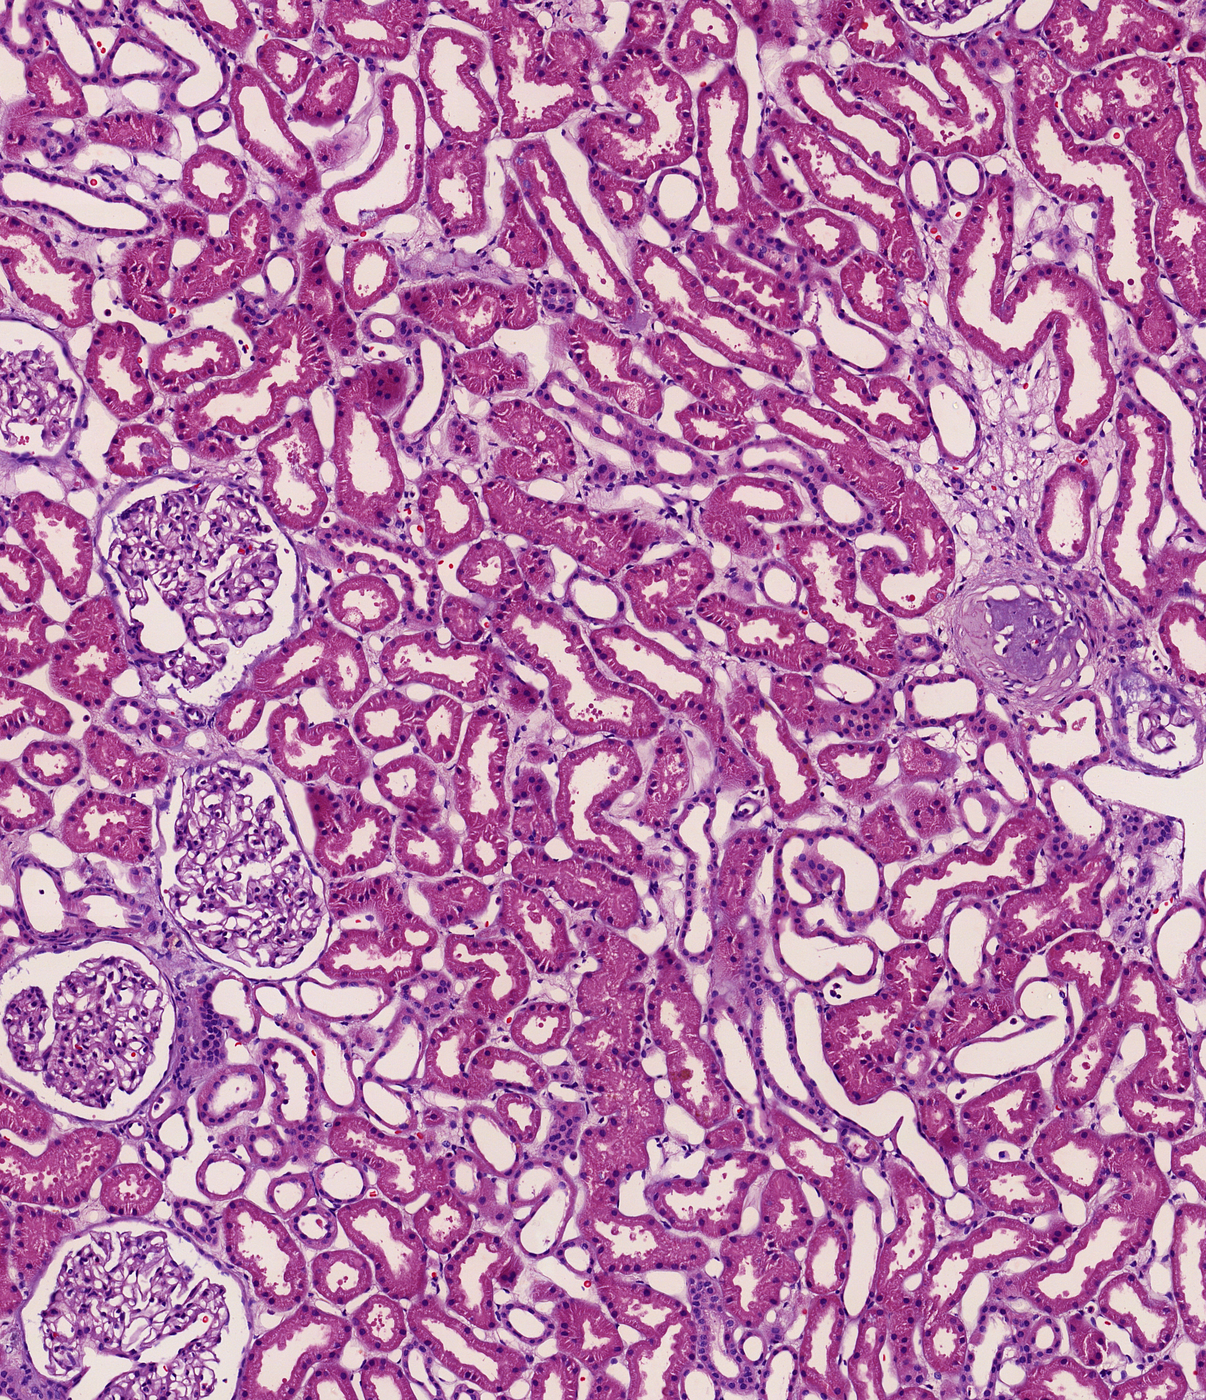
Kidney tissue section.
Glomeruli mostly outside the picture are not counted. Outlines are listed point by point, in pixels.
5 glomeruli, none sclerotic.
Non-sclerosed:
- (26, 943) (0, 968) (1, 1075) (81, 1124) (138, 1116) (182, 1080) (187, 1020) (174, 970) (135, 928) (79, 922) (cut by the edge)
- (47, 1247) (24, 1298) (30, 1354) (78, 1399) (241, 1394) (255, 1333) (234, 1262) (202, 1216) (130, 1204) (89, 1214) (cut by the edge)
- (134, 479) (102, 498) (86, 529) (101, 561) (115, 568) (125, 641) (139, 673) (171, 697) (204, 702) (234, 691) (288, 642) (298, 608) (295, 567) (274, 506) (241, 479) (177, 473)
- (234, 740) (190, 760) (163, 790) (154, 871) (189, 939) (223, 972) (258, 985) (300, 981) (325, 950) (332, 906) (272, 759)
- (992, 574) (974, 588) (962, 611) (960, 640) (965, 661) (988, 690) (1018, 711) (1043, 710) (1066, 701) (1087, 681) (1101, 647) (1104, 613) (1094, 592) (1072, 577) (1024, 570)